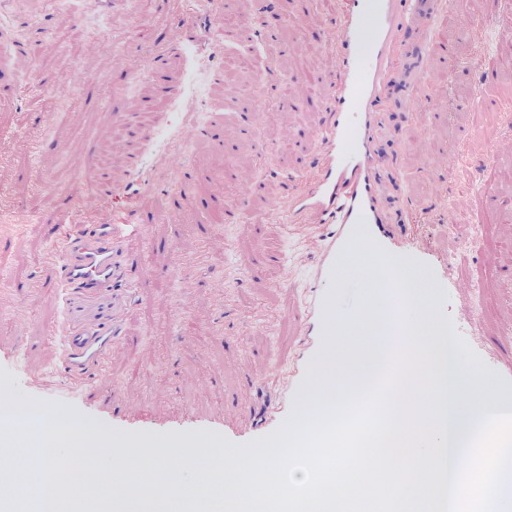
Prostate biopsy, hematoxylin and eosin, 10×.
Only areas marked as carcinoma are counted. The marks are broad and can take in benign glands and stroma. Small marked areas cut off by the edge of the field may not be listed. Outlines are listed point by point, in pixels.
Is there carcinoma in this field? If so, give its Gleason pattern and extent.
Benign prostatic tissue; no carcinoma.